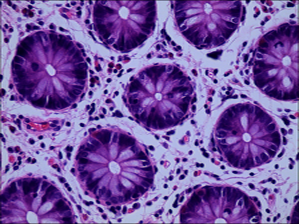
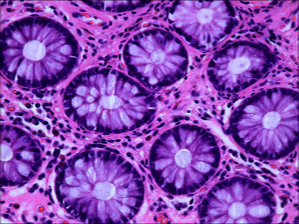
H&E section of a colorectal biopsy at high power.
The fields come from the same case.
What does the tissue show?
Benign colorectal glands without dysplasia.